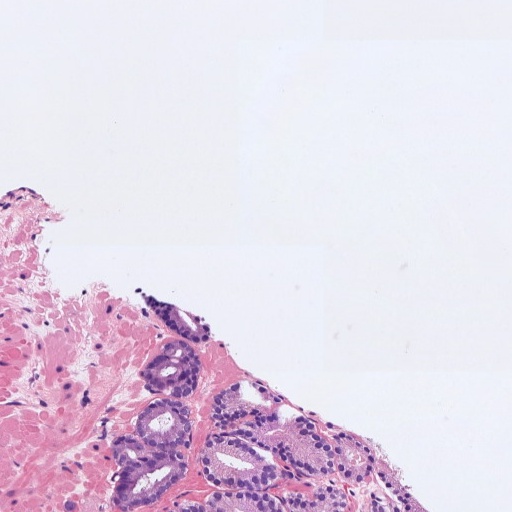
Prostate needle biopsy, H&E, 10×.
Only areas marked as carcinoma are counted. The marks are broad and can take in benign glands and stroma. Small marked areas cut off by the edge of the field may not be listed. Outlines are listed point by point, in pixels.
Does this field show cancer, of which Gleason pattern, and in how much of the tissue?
Yes: adenocarcinoma, Gleason pattern 3.
Pattern 3 in about 55% of the tissue.
Pattern 3:
(144, 299) (123, 339) (125, 433) (102, 460) (106, 511) (431, 511) (345, 426) (240, 364) (207, 320)